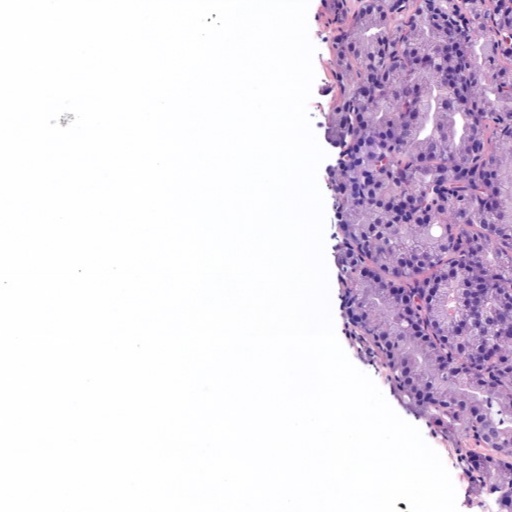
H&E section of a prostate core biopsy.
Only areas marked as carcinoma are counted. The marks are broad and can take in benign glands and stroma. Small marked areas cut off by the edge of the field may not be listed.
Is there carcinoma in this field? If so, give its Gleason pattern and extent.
Yes: adenocarcinoma, Gleason pattern 4.
Pattern 4 in nearly all of the tissue.
No cribriform glands.